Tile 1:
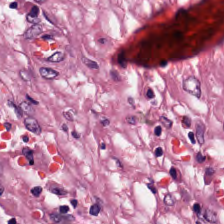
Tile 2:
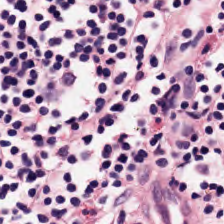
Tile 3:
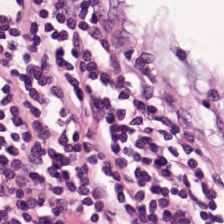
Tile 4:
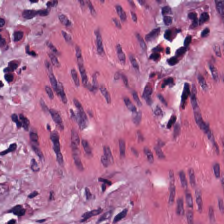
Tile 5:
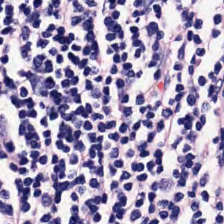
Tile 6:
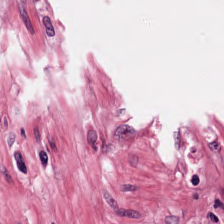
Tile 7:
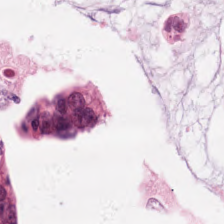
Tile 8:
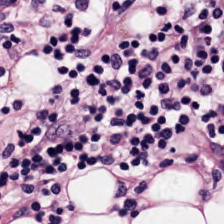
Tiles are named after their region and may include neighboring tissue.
Tiles from H&E slides of gastric cancer.
Tile 1: stroma.
Tile 2: lymphocyte aggregate.
Tile 3: lymphocyte aggregate.
Tile 4: muscle.
Tile 5: lymphocyte aggregate.
Tile 6: muscle.
Tile 7: mucus.
Tile 8: lymphocyte aggregate.